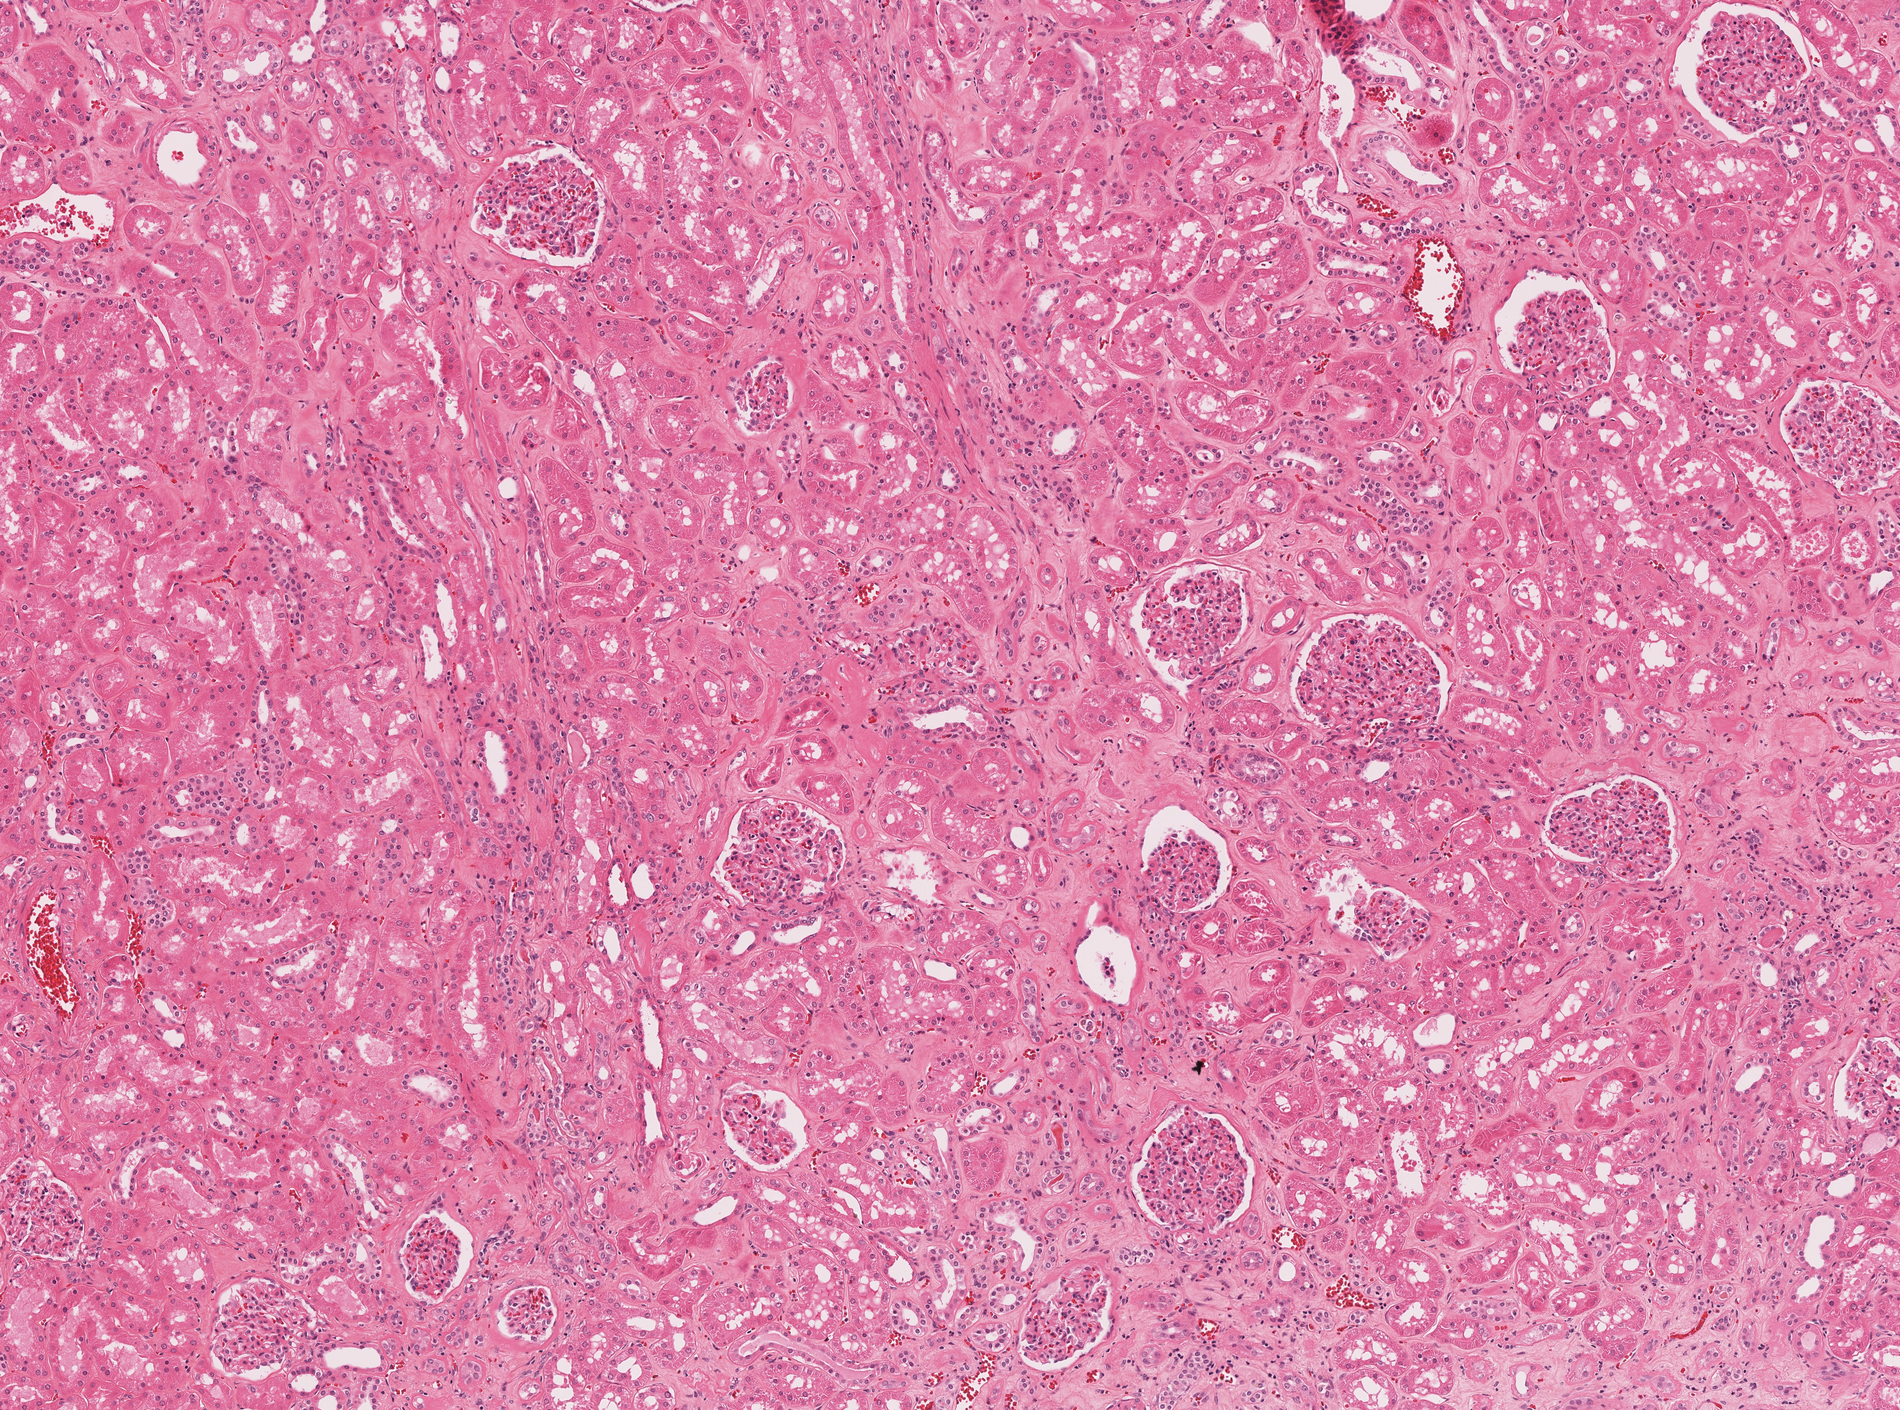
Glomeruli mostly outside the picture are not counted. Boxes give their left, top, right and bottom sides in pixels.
Section of human kidney stained with H&E.
18 glomeruli, none sclerotic.
Non-sclerosed:
- left=0, top=1158, right=88, bottom=1261 (cut by the edge)
- left=207, top=1275, right=319, bottom=1383
- left=396, top=1209, right=478, bottom=1302
- left=465, top=143, right=612, bottom=275
- left=494, top=1287, right=562, bottom=1344
- left=713, top=793, right=848, bottom=918
- left=714, top=1084, right=810, bottom=1171
- left=717, top=353, right=802, bottom=440
- left=1007, top=1261, right=1113, bottom=1374
- left=1126, top=1100, right=1264, bottom=1238
- left=1127, top=563, right=1247, bottom=674
- left=1134, top=806, right=1236, bottom=919
- left=1283, top=612, right=1455, bottom=748
- left=1295, top=854, right=1439, bottom=963
- left=1491, top=268, right=1620, bottom=403
- left=1533, top=774, right=1679, bottom=885
- left=1666, top=4, right=1828, bottom=154
- left=1775, top=373, right=1899, bottom=495 (cut by the edge)